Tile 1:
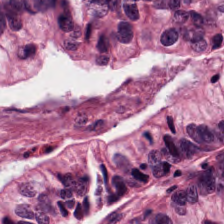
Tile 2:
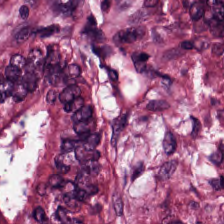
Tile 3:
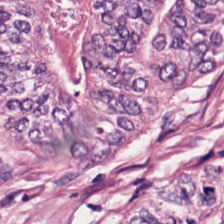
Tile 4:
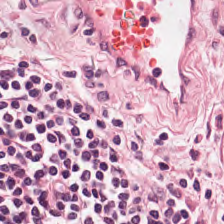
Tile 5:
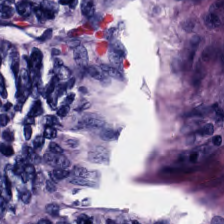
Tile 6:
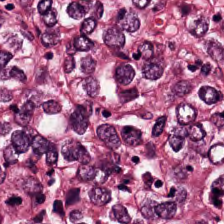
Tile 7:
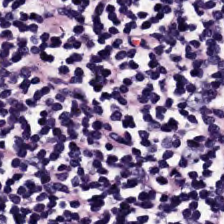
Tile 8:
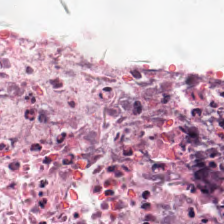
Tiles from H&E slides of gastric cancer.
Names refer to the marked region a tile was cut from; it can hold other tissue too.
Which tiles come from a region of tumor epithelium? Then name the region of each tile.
Tiles 1, 2, 3, 5 and 6.
Tile 1: tumor epithelium.
Tile 2: tumor epithelium.
Tile 3: tumor epithelium.
Tile 4: lymphocyte aggregate.
Tile 5: tumor epithelium.
Tile 6: tumor epithelium.
Tile 7: lymphocyte aggregate.
Tile 8: debris.